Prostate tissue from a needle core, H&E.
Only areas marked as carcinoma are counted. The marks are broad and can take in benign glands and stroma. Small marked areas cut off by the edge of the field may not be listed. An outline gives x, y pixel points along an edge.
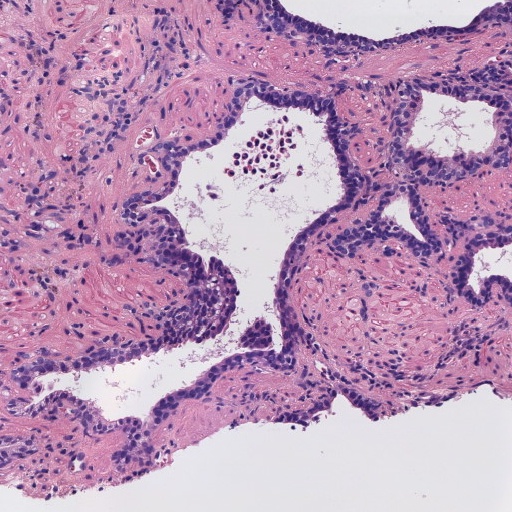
No carcinoma. Benign prostate.